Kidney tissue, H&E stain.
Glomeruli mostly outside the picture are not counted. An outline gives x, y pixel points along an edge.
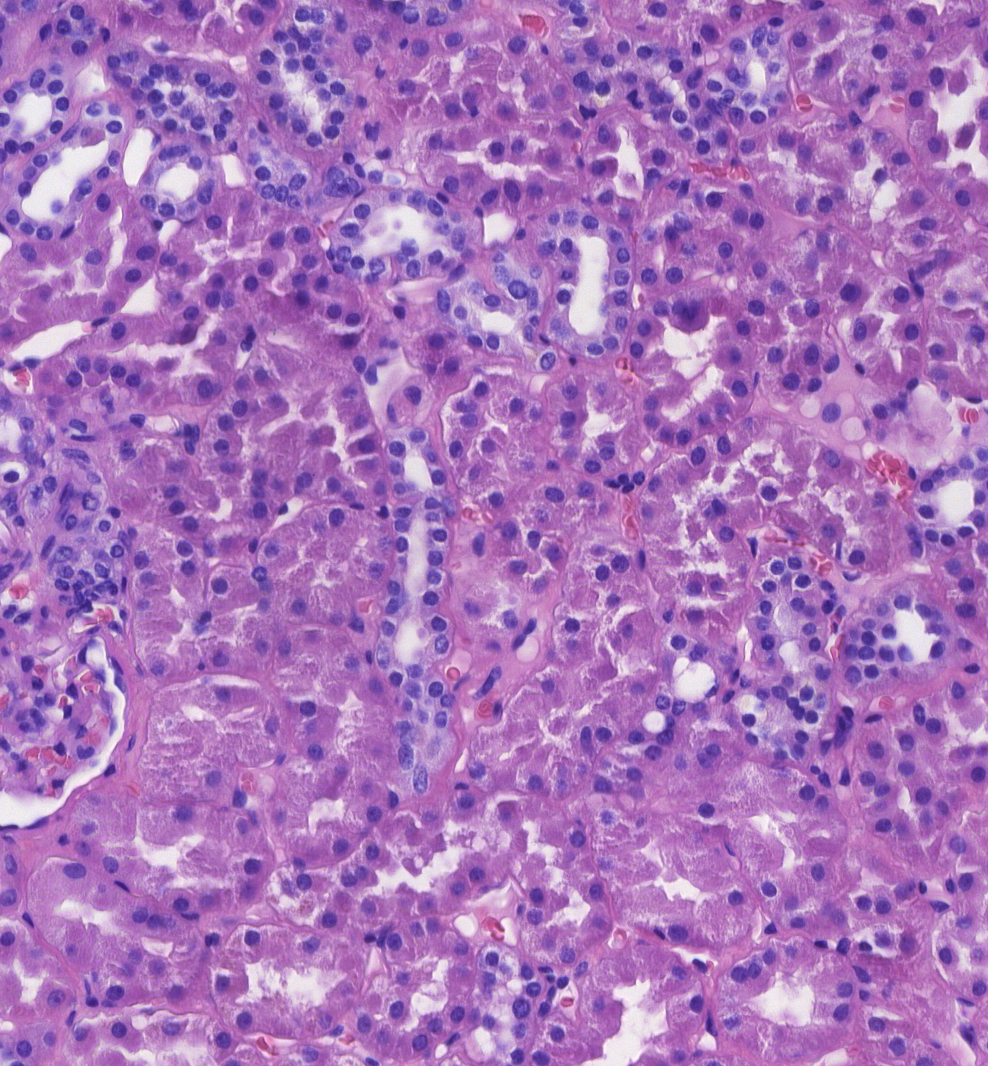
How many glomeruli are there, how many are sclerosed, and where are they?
One normal glomerulus.
Normal:
- 0,507 3,843 62,831 116,777 130,701 106,632 57,574 15,510 (cut by the edge)